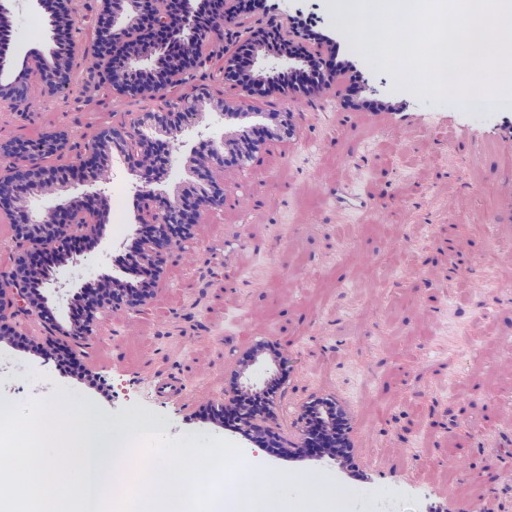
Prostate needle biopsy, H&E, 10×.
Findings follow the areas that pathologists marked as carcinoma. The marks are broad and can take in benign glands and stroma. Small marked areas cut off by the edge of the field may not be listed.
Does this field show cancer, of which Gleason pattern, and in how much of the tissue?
No carcinoma. Benign prostate.